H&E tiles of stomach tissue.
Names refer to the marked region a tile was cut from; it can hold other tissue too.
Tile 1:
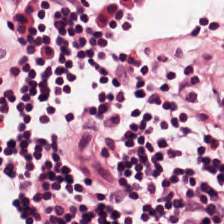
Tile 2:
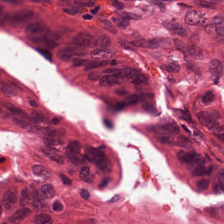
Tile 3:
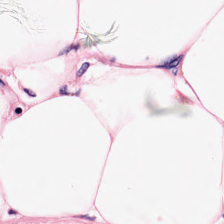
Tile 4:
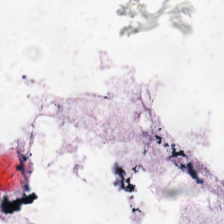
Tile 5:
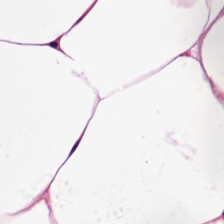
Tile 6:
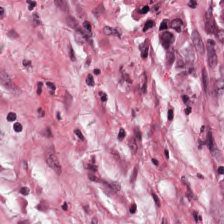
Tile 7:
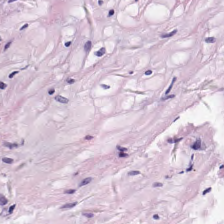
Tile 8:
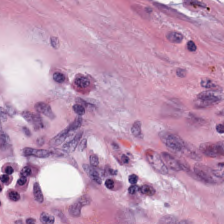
Tile 1: lymphocyte aggregate.
Tile 2: tumor epithelium.
Tile 3: adipose tissue.
Tile 4: mucin.
Tile 5: adipose tissue.
Tile 6: stroma.
Tile 7: stroma.
Tile 8: stroma.